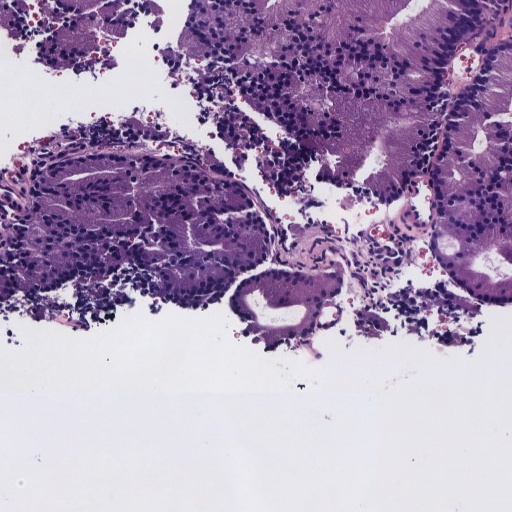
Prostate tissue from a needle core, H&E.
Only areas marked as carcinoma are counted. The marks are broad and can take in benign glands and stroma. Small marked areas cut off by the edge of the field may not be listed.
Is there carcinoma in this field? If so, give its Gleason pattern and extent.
Yes: adenocarcinoma, Gleason pattern 4.
Pattern 4 in about 75% of the tissue.
Cribriform glands are present.